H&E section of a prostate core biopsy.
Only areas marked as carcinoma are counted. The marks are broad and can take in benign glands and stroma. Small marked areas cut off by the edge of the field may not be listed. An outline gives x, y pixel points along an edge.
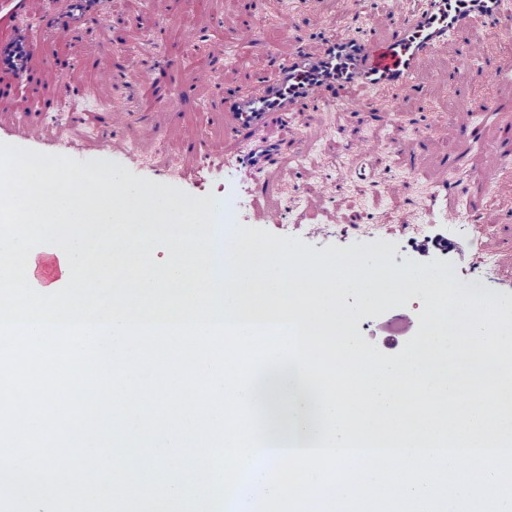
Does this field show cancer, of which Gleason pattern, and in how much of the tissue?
No carcinoma. Benign prostate.